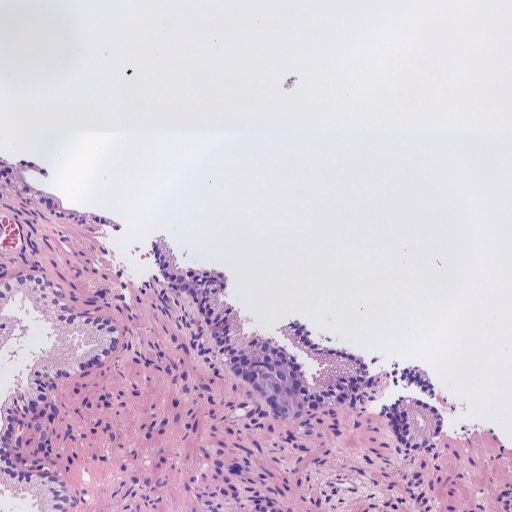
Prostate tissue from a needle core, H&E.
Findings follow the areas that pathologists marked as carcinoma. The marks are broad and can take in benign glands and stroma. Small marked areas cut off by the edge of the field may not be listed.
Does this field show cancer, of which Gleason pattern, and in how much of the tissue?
No carcinoma. Benign prostate.